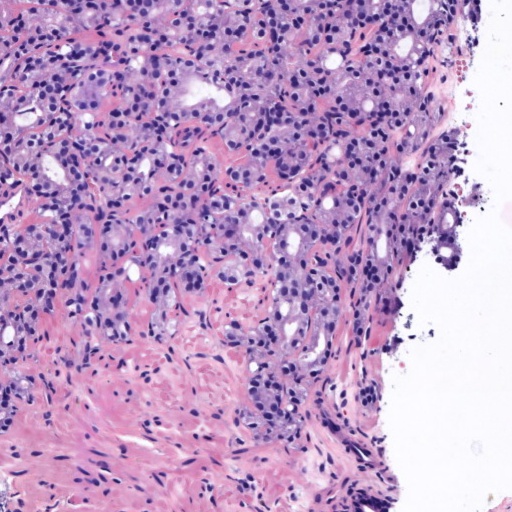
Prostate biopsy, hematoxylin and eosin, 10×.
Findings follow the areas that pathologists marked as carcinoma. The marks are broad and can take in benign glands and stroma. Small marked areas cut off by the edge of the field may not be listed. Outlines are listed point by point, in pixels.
Diagnosis: adenocarcinoma of the prostate
Gleason pattern 4: about 75% of the tissue
Pattern 4:
(0, 0) (0, 438) (69, 380) (68, 327) (85, 359) (142, 341) (237, 361) (232, 435) (296, 457) (332, 366) (378, 354) (447, 170) (454, 0)